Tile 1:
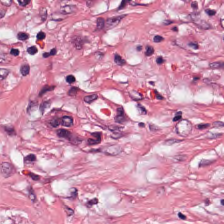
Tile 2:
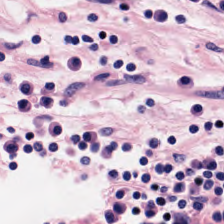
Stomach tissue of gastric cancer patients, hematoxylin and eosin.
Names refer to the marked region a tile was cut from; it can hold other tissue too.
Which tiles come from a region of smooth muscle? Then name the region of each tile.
None of them.
Tile 1: stroma.
Tile 2: lymphocyte aggregate.